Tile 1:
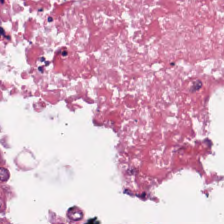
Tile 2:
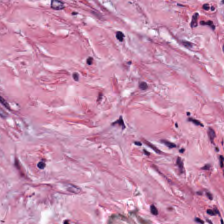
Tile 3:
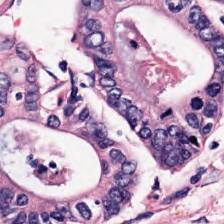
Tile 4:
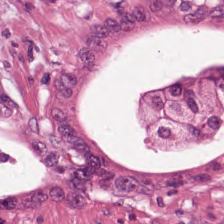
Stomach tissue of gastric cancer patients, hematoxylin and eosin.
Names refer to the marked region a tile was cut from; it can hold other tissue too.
Tile 1: debris.
Tile 2: stroma.
Tile 3: tumor epithelium.
Tile 4: tumor epithelium.